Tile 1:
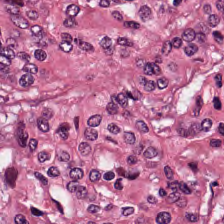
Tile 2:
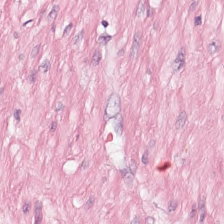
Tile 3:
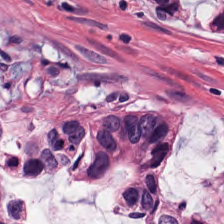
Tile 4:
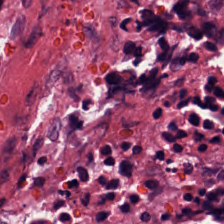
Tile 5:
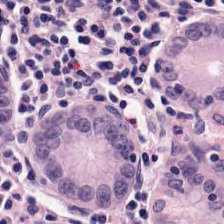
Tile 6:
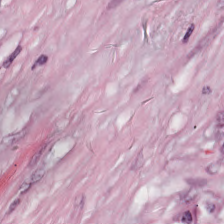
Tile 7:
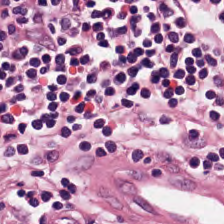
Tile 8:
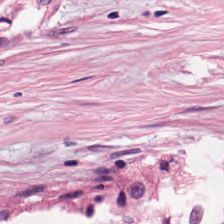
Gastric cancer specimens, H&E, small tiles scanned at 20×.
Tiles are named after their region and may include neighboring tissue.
Tile 1: tumor epithelium.
Tile 2: muscle.
Tile 3: tumor epithelium.
Tile 4: debris.
Tile 5: normal mucosa.
Tile 6: stroma.
Tile 7: lymphocyte aggregate.
Tile 8: stroma.